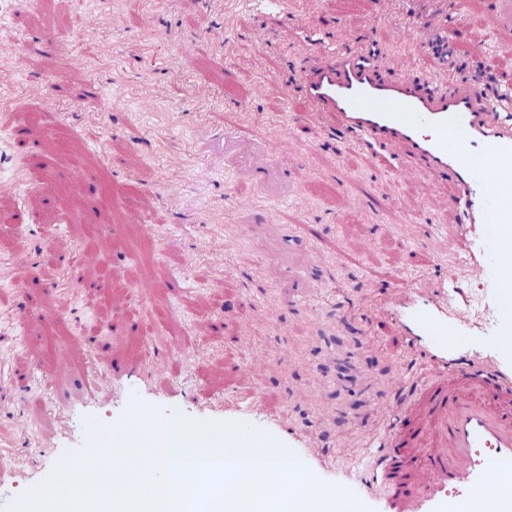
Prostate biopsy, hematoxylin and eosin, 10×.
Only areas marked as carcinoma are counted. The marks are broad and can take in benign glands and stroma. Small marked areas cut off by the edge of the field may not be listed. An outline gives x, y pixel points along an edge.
No carcinoma. Benign prostate.